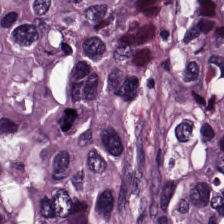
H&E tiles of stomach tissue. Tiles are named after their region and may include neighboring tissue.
Tissue type: tumor epithelium.
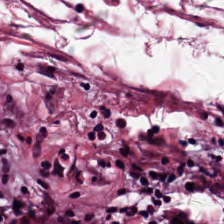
Tissue type: stroma.
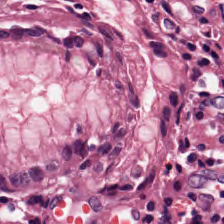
Tissue type: normal gastric mucosa.
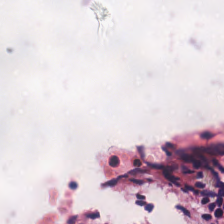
Tissue type: mucin.